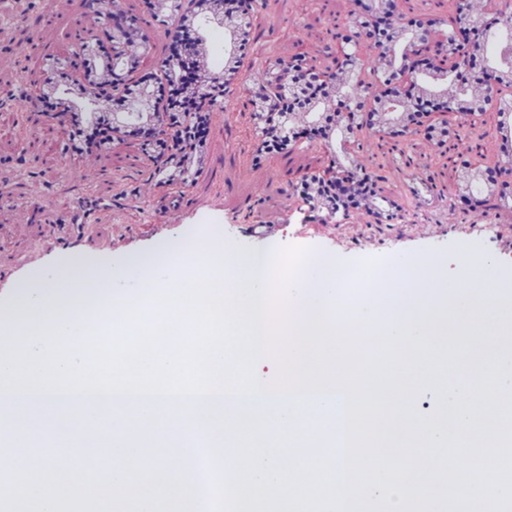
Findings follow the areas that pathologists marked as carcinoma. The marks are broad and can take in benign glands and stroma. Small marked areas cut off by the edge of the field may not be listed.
Prostate tissue from a needle core, H&E.
Adenocarcinoma, Gleason pattern 4 in about 60% of the tissue.
Cribriform pattern: absent.